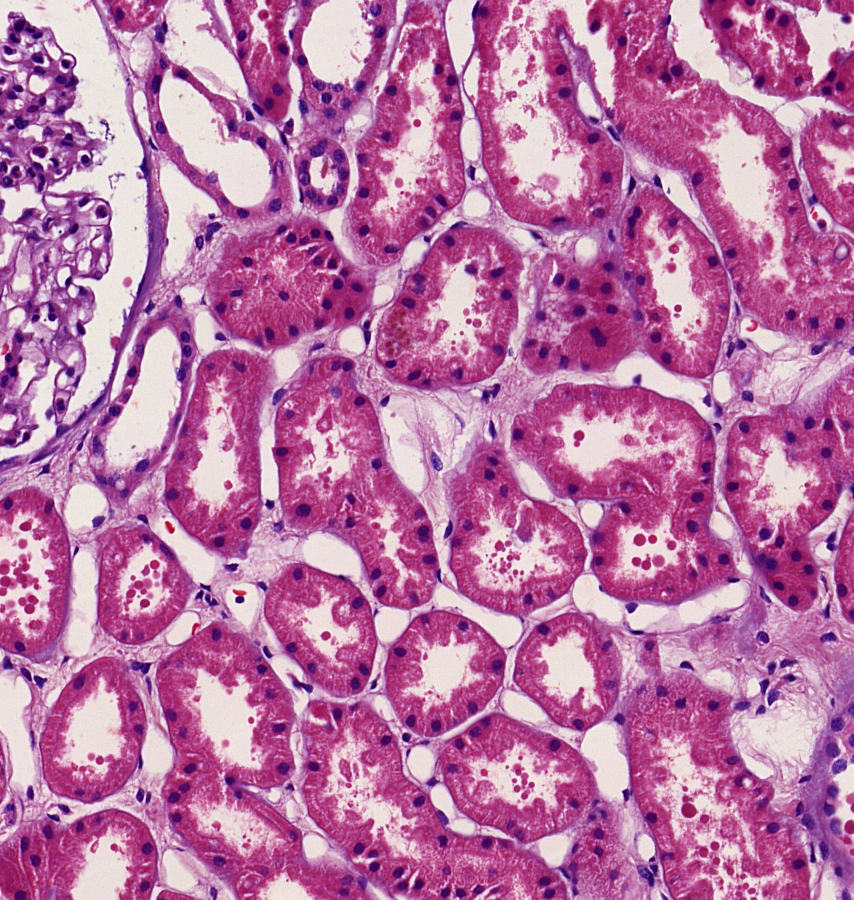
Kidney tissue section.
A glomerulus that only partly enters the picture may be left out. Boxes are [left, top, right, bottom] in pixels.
Non-sclerosed glomerulus: [0, 0, 177, 466] (cut by the edge)
One non-sclerosed glomerulus.